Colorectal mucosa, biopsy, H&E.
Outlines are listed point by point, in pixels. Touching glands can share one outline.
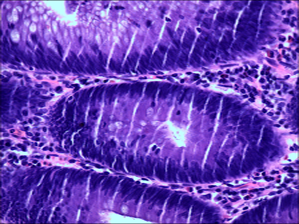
The findings are those of low-grade intraepithelial neoplasia.
Epithelium:
0,62 63,73 224,62 274,40 281,2 0,0
0,72 0,127 9,128 25,120 36,125 45,111 44,100 41,98 45,90 28,77
0,168 0,223 220,222 214,208 167,189 55,166
47,116 59,152 165,181 222,181 282,155 271,121 246,101 179,84 98,85
298,194 263,201 233,223 298,223
298,79 296,87 290,91 292,98 284,112 287,120 285,126 292,130 291,133 298,133